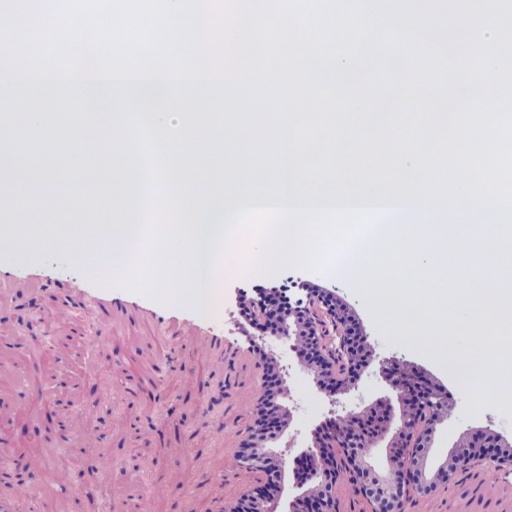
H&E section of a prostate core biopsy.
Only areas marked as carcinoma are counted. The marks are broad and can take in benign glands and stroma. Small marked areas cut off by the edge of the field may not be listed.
No carcinoma. Benign prostate.